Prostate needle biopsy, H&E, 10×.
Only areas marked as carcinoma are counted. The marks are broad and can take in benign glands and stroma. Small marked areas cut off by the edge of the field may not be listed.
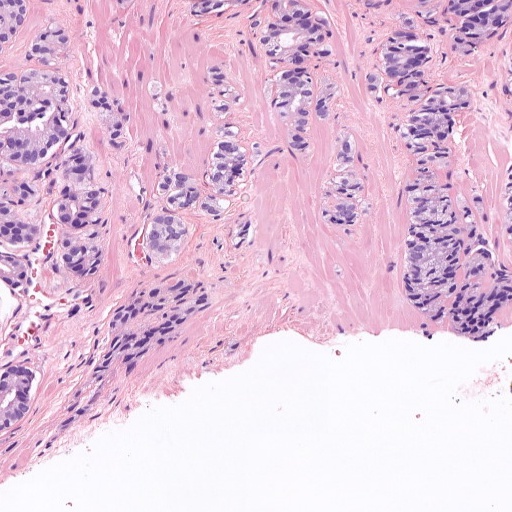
Diagnosis: prostatic adenocarcinoma
Gleason pattern 4: about 40% of the tissue